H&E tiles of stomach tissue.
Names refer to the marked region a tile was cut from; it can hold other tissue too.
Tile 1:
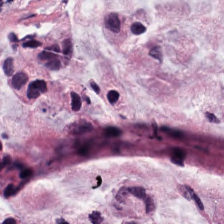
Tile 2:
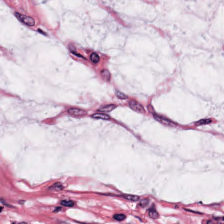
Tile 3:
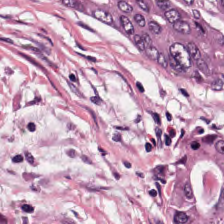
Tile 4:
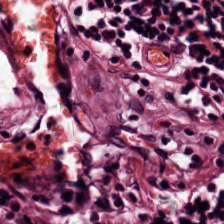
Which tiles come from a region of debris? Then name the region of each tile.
None of them.
Tile 1: tumor epithelium.
Tile 2: mucus.
Tile 3: stroma.
Tile 4: lymphocyte aggregate.